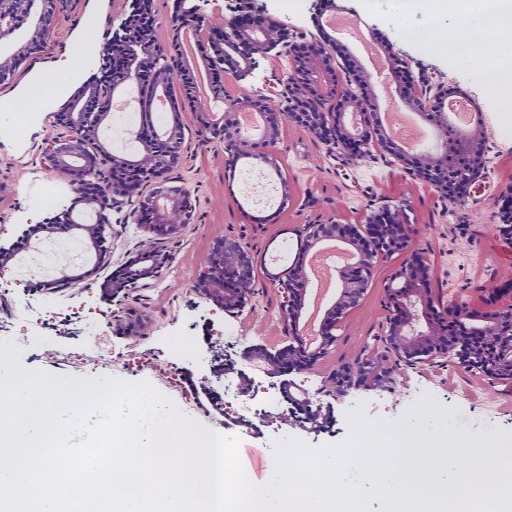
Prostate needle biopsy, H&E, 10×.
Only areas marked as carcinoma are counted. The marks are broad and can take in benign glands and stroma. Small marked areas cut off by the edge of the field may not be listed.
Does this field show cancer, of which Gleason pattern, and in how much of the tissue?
Yes: prostatic adenocarcinoma, Gleason pattern 3.
Pattern 3 in about 90% of the tissue.